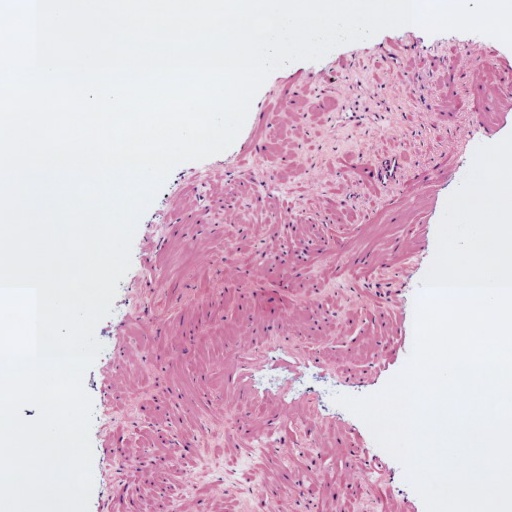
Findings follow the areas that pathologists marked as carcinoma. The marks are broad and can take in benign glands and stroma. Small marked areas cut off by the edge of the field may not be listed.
Prostate needle biopsy, H&E, 10×.
No carcinoma. Benign prostate.